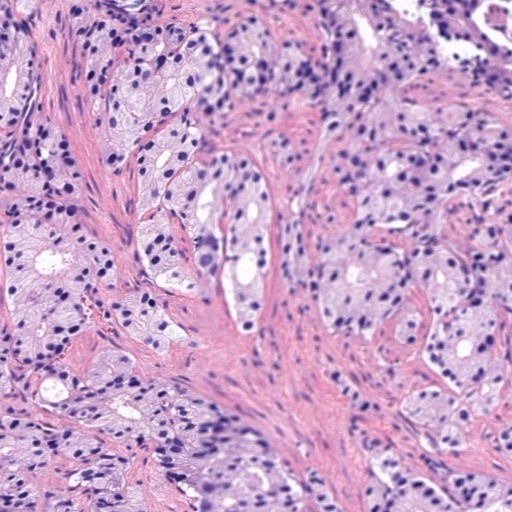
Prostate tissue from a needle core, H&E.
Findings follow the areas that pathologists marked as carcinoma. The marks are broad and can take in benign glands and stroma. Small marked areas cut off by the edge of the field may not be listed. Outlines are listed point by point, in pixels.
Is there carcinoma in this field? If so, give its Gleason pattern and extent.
Yes: adenocarcinoma, Gleason pattern 4.
Pattern 4 in under 5% of the tissue.
Cribriform pattern: absent.
Pattern 4:
(369, 460) (382, 499) (380, 502) (376, 494) (367, 492) (362, 511) (511, 511) (509, 477) (495, 475) (475, 464) (455, 464) (441, 485) (432, 476) (415, 475) (403, 459) (390, 452) (373, 454)